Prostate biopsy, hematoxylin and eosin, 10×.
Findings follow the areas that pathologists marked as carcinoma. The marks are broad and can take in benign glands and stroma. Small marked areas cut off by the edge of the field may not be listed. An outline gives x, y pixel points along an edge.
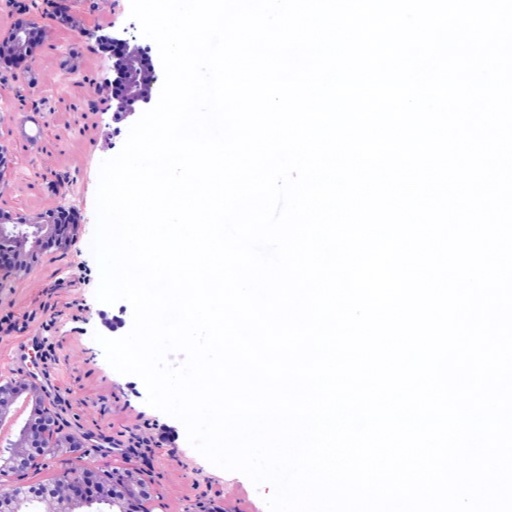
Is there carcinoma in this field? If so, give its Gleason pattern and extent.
Yes: prostatic adenocarcinoma, Gleason pattern 4.
Pattern 4 in about 60% of the tissue.
No cribriform glands.
Pattern 4:
(0, 0) (0, 511) (25, 511) (26, 505) (42, 511) (241, 511) (217, 493) (178, 486) (163, 472) (77, 433) (69, 420) (62, 363) (91, 306) (76, 289) (59, 284) (59, 267) (84, 242) (84, 231) (66, 206) (31, 210) (23, 202) (8, 109) (12, 92) (48, 66) (73, 69) (94, 116) (112, 119) (112, 87) (94, 52) (91, 0)